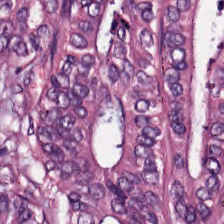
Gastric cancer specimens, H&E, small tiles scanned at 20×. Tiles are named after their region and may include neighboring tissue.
Tissue type: tumor epithelium.
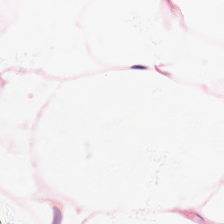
Tissue type: adipose tissue.
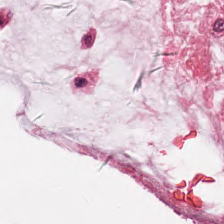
Tissue type: mucin.
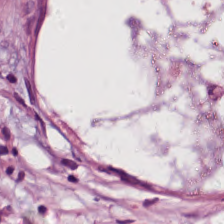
Tissue type: mucin.